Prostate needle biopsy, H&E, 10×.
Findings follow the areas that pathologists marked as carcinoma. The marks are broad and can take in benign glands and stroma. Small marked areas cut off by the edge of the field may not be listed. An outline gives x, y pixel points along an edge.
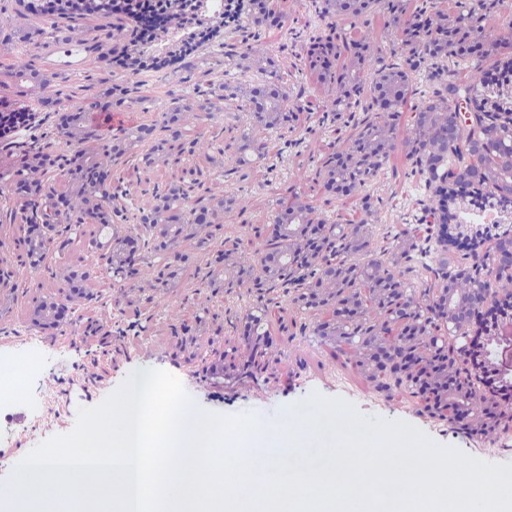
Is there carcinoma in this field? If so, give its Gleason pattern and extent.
Yes: adenocarcinoma of the prostate, Gleason pattern 4.
Pattern 4 in about 85% of the tissue.
Cribriform pattern: absent.
Pattern 4:
0,0 0,54 27,50 0,61 0,93 66,114 0,165 0,328 23,295 33,335 104,350 156,311 145,356 196,364 212,392 286,395 287,290 293,311 332,305 312,342 355,349 385,404 475,425 463,324 511,285 511,129 465,102 511,53 511,0 252,0 156,79 111,67 124,17 37,22